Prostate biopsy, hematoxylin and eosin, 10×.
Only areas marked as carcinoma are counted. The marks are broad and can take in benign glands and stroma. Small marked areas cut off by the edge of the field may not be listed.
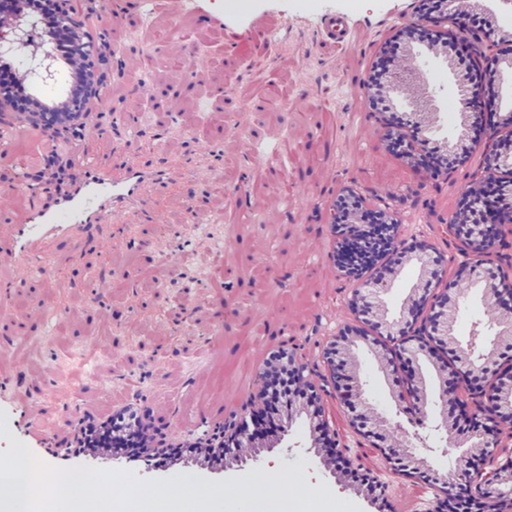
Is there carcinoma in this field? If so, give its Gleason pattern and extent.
No carcinoma. Benign prostate.